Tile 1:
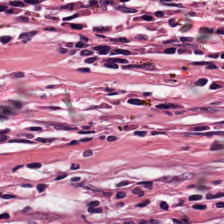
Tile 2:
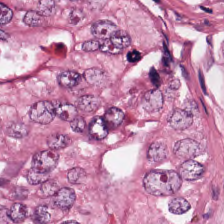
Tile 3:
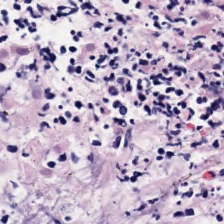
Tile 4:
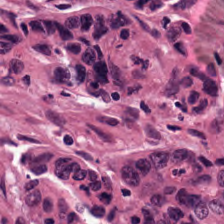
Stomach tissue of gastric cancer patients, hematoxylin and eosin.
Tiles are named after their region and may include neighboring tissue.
Tile 1: stroma.
Tile 2: tumor epithelium.
Tile 3: debris.
Tile 4: tumor epithelium.